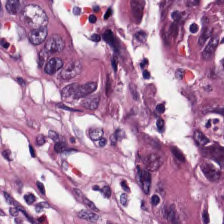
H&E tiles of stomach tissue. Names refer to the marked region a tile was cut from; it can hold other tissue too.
Tissue class: tumor epithelium.
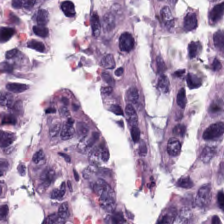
Tissue class: tumor epithelium.
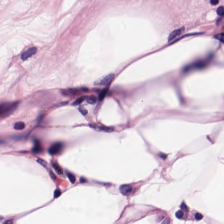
Tissue class: adipose tissue.
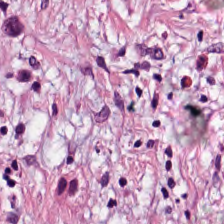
Tissue class: stroma.
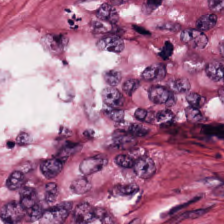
Tissue class: tumor epithelium.
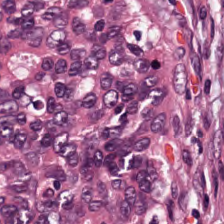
Tissue class: tumor epithelium.